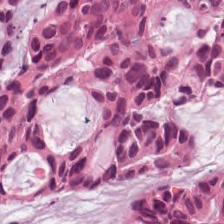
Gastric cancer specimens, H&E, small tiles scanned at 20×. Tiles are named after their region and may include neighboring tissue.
Tissue type: tumor epithelium.
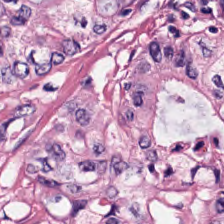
Tissue type: tumor epithelium.
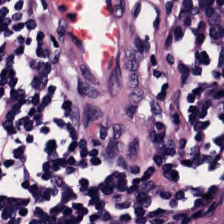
Tissue type: lymphocyte aggregate.
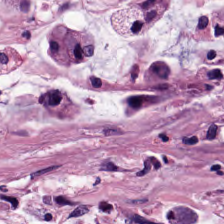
Tissue type: tumor epithelium.